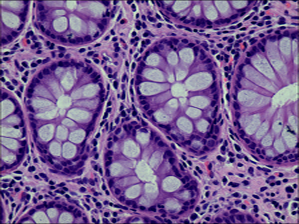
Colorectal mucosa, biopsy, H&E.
The tissue shows benign colorectal glands without dysplasia.